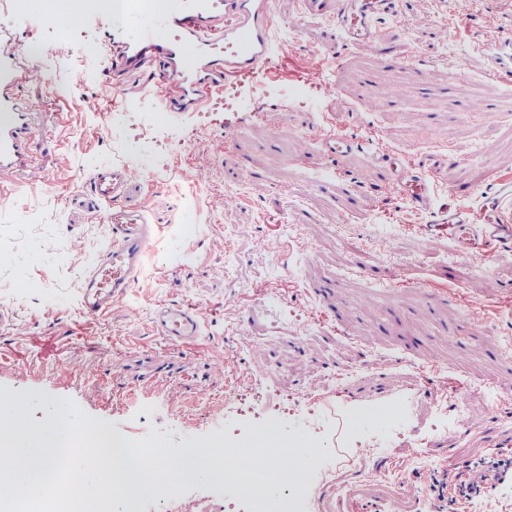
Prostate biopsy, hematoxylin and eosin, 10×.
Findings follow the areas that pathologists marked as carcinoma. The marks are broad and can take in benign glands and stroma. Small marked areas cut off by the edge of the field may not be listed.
Benign prostatic tissue; no carcinoma.